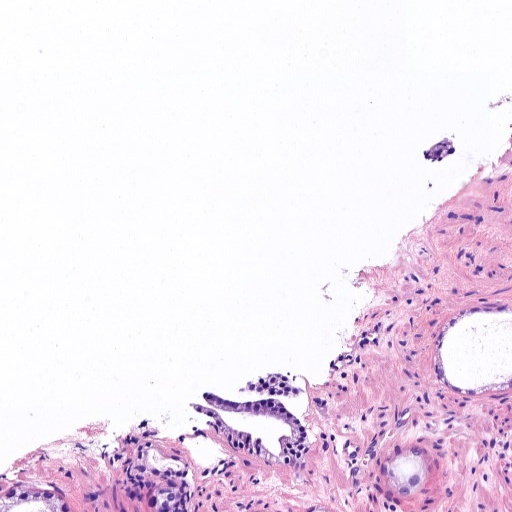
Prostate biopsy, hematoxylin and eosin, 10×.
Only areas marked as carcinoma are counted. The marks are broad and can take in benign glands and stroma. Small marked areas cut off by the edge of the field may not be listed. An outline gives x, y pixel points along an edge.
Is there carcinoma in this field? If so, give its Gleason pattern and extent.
Yes: adenocarcinoma, Gleason pattern 3.
Pattern 3 in about 5% of the tissue.
Pattern 3:
0,490 0,511 23,511 25,505 36,505 37,511 72,511 59,492 39,481 16,479 6,482
450,315 437,328 438,329 430,343 429,365 437,383 438,382 448,394 459,396 460,398 492,398 496,395 502,395 506,391 509,395 509,401 511,401 511,373 505,378 485,381 478,385 461,385 450,379 445,361 445,344 450,331 460,322 474,316 511,315 511,308 508,308 508,306 497,305 496,303 488,303 486,305 472,306 463,310 461,309 458,312 455,312 454,315